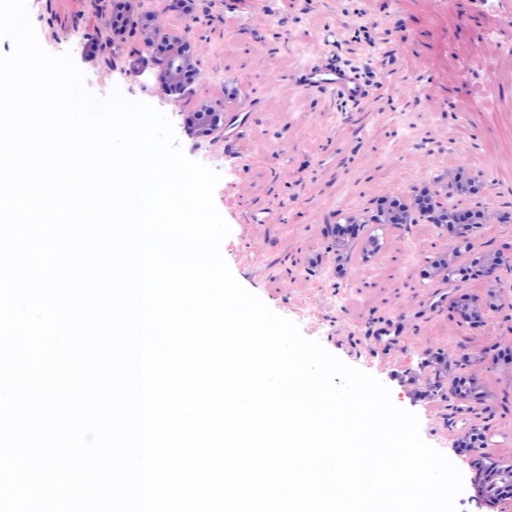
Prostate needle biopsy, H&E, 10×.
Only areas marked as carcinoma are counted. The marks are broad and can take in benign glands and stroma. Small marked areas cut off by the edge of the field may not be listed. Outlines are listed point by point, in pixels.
Adenocarcinoma of the prostate, Gleason pattern 4 in about 40% of the tissue.
No cribriform glands.
Pattern 4:
110,0 106,14 112,31 128,47 128,71 144,76 153,68 162,67 158,87 177,101 187,132 196,141 217,138 215,134 223,127 222,110 230,104 245,107 247,97 243,86 231,78 206,72 194,40 180,29 163,23 174,12 191,22 202,7 189,0
325,204 293,244 293,284 364,295 379,359 417,380 440,420 483,453 490,511 511,511 511,186 436,165